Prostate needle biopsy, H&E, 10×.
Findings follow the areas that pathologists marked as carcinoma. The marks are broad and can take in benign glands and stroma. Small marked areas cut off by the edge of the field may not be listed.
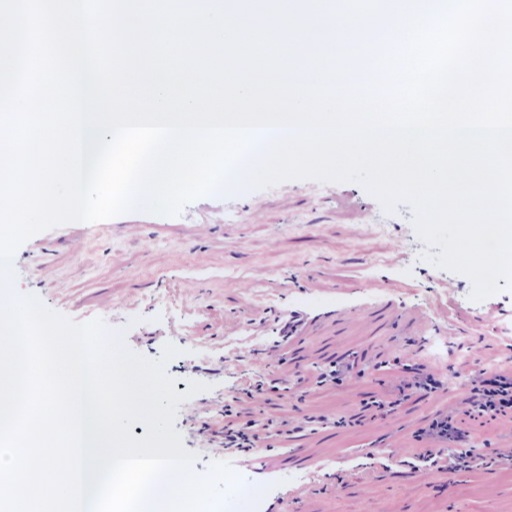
Adenocarcinoma, Gleason pattern 5 in under 5% of the tissue.